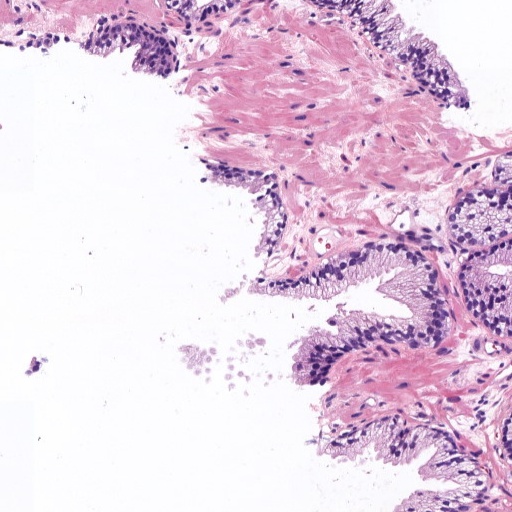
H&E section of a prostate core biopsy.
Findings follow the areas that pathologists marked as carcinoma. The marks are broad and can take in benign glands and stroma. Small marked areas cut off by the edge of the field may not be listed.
Adenocarcinoma, Gleason pattern 3 in about 50% of the tissue.